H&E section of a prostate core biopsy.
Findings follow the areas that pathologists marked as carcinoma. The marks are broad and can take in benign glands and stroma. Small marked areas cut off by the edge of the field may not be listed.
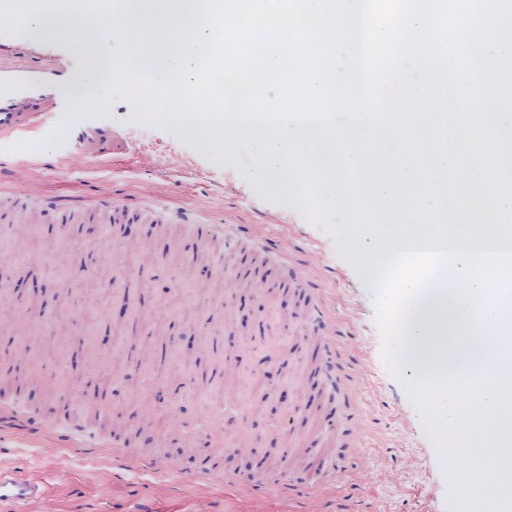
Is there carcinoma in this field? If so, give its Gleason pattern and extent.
No carcinoma. Benign prostate.